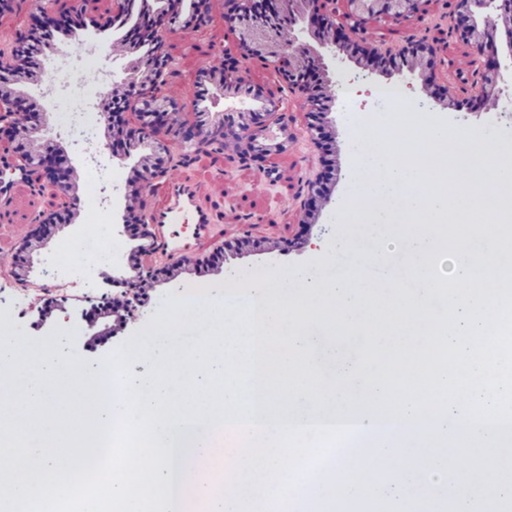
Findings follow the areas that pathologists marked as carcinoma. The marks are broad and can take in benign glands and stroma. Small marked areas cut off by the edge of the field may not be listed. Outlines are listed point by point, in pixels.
Prostate tissue from a needle core, H&E.
No carcinoma. Benign prostate.